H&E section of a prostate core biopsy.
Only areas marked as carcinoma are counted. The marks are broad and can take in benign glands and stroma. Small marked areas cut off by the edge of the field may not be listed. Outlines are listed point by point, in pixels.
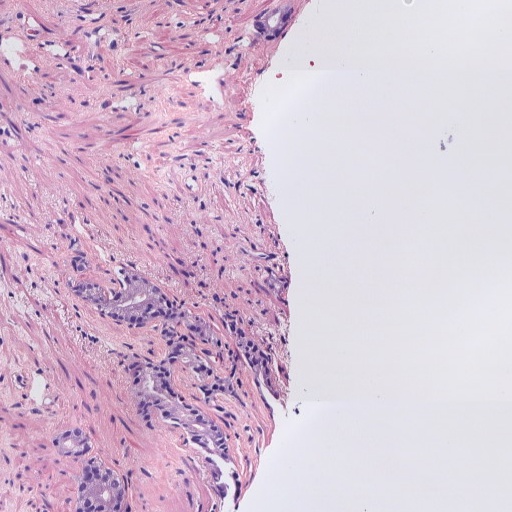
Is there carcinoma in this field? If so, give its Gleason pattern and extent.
Yes: prostatic adenocarcinoma, Gleason patterns 4 and 3.
Pattern 4 in about 15% and pattern 3 in under 5% of the tissue.
No cribriform glands.
Pattern 4:
49,439 54,451 80,468 74,511 137,511 125,489 125,479 100,461 103,448 94,435 72,425
77,251 71,264 72,272 65,275 65,284 85,311 99,323 122,328 141,324 160,347 162,357 155,363 144,366 127,362 121,368 129,385 135,419 145,432 155,432 158,423 163,422 189,437 194,451 216,474 207,507 195,511 217,511 240,493 243,483 232,450 232,437 218,420 207,419 195,410 192,399 174,383 174,377 180,372 201,403 208,407 228,403 235,412 248,399 246,381 264,409 271,411 288,392 278,366 277,347 246,332 233,306 223,307 217,318 219,331 216,333 203,315 153,286 151,276 115,264 113,278 119,288 116,291 102,288 86,279 93,272 92,253 87,249
Pattern 3:
293,7 288,4 270,5 258,11 253,16 250,24 256,42 269,47 274,41 279,40 293,21 293,16 295,15